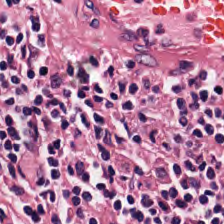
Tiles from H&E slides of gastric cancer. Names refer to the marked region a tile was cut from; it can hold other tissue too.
Tissue type: lymphocyte aggregate.
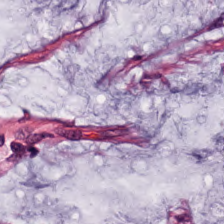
Tissue type: mucus.
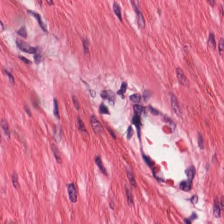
Tissue type: muscle.
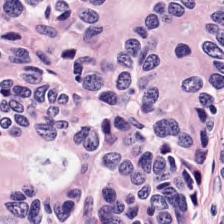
Tissue type: tumor epithelium.
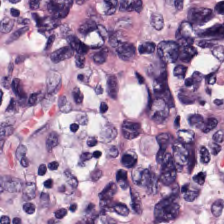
Tissue type: tumor epithelium.
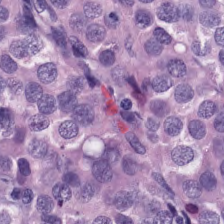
Tissue type: tumor epithelium.